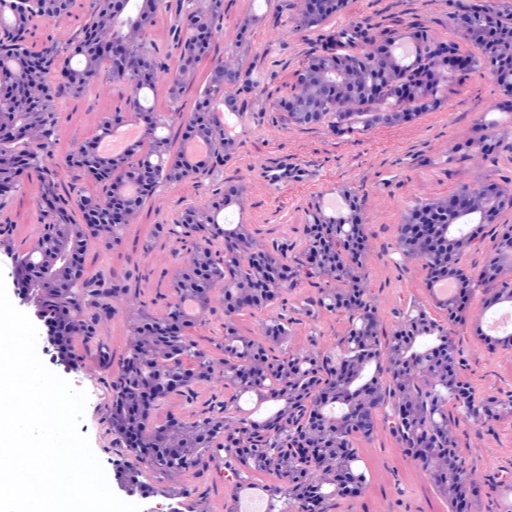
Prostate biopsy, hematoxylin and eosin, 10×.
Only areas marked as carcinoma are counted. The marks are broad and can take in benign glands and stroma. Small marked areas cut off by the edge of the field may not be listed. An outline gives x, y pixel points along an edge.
Adenocarcinoma, Gleason pattern 4 in nearly all of the tissue.
Pattern 4:
(0, 0) (1, 231) (128, 471) (172, 511) (511, 511) (511, 0)